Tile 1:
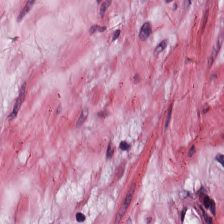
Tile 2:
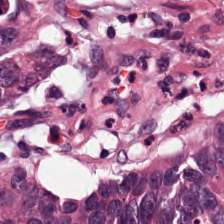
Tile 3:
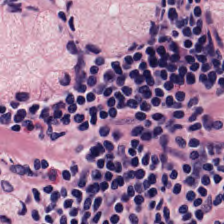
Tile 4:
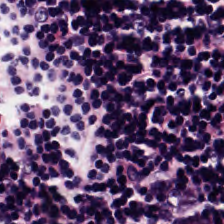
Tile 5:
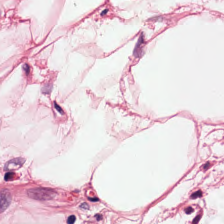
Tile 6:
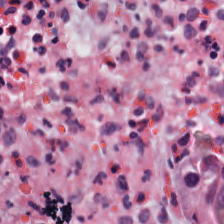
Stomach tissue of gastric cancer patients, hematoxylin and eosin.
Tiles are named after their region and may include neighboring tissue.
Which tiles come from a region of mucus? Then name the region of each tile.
None of them.
Tile 1: stroma.
Tile 2: tumor epithelium.
Tile 3: lymphocyte aggregate.
Tile 4: lymphocyte aggregate.
Tile 5: adipose tissue.
Tile 6: debris.